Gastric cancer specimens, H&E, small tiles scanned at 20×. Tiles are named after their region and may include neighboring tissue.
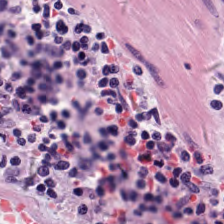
Lymphocyte aggregate.